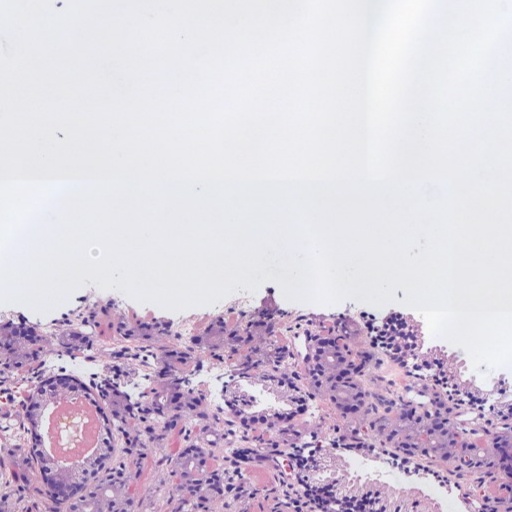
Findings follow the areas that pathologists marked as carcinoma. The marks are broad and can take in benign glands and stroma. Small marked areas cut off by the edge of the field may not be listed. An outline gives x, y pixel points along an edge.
Prostate needle biopsy, H&E, 10×.
Adenocarcinoma of the prostate, Gleason pattern 4 in about 55% of the tissue.
No cribriform glands.
Pattern 4:
499,452 490,433 462,432 444,405 414,407 375,391 373,369 398,362 383,340 389,333 383,326 367,331 271,304 224,314 194,345 179,328 149,324 123,305 118,337 63,337 29,323 0,328 0,354 11,376 74,373 109,405 121,433 108,472 71,504 54,503 47,477 18,449 4,449 0,511 250,510 243,507 258,484 246,462 302,449 307,430 295,417 308,413 317,394 340,416 372,404 377,414 368,432 398,454 484,477 495,471